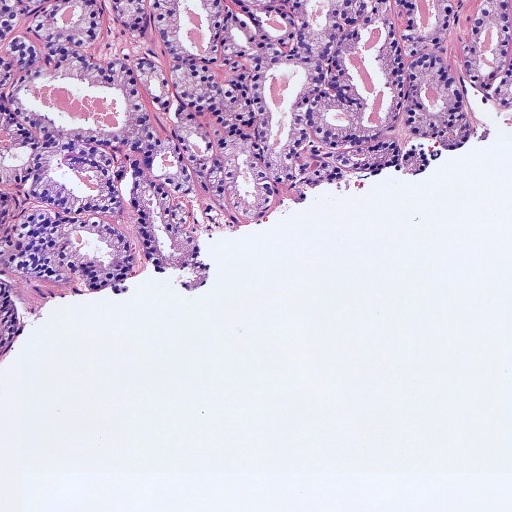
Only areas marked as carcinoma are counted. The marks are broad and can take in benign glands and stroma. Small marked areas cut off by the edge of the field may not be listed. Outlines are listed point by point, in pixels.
Prostate tissue from a needle core, H&E.
Adenocarcinoma of the prostate, Gleason pattern 3 in nearly all of the tissue.
Pattern 3:
0,365 56,300 178,284 204,240 310,191 421,176 491,137 480,106 511,129 511,0 0,0